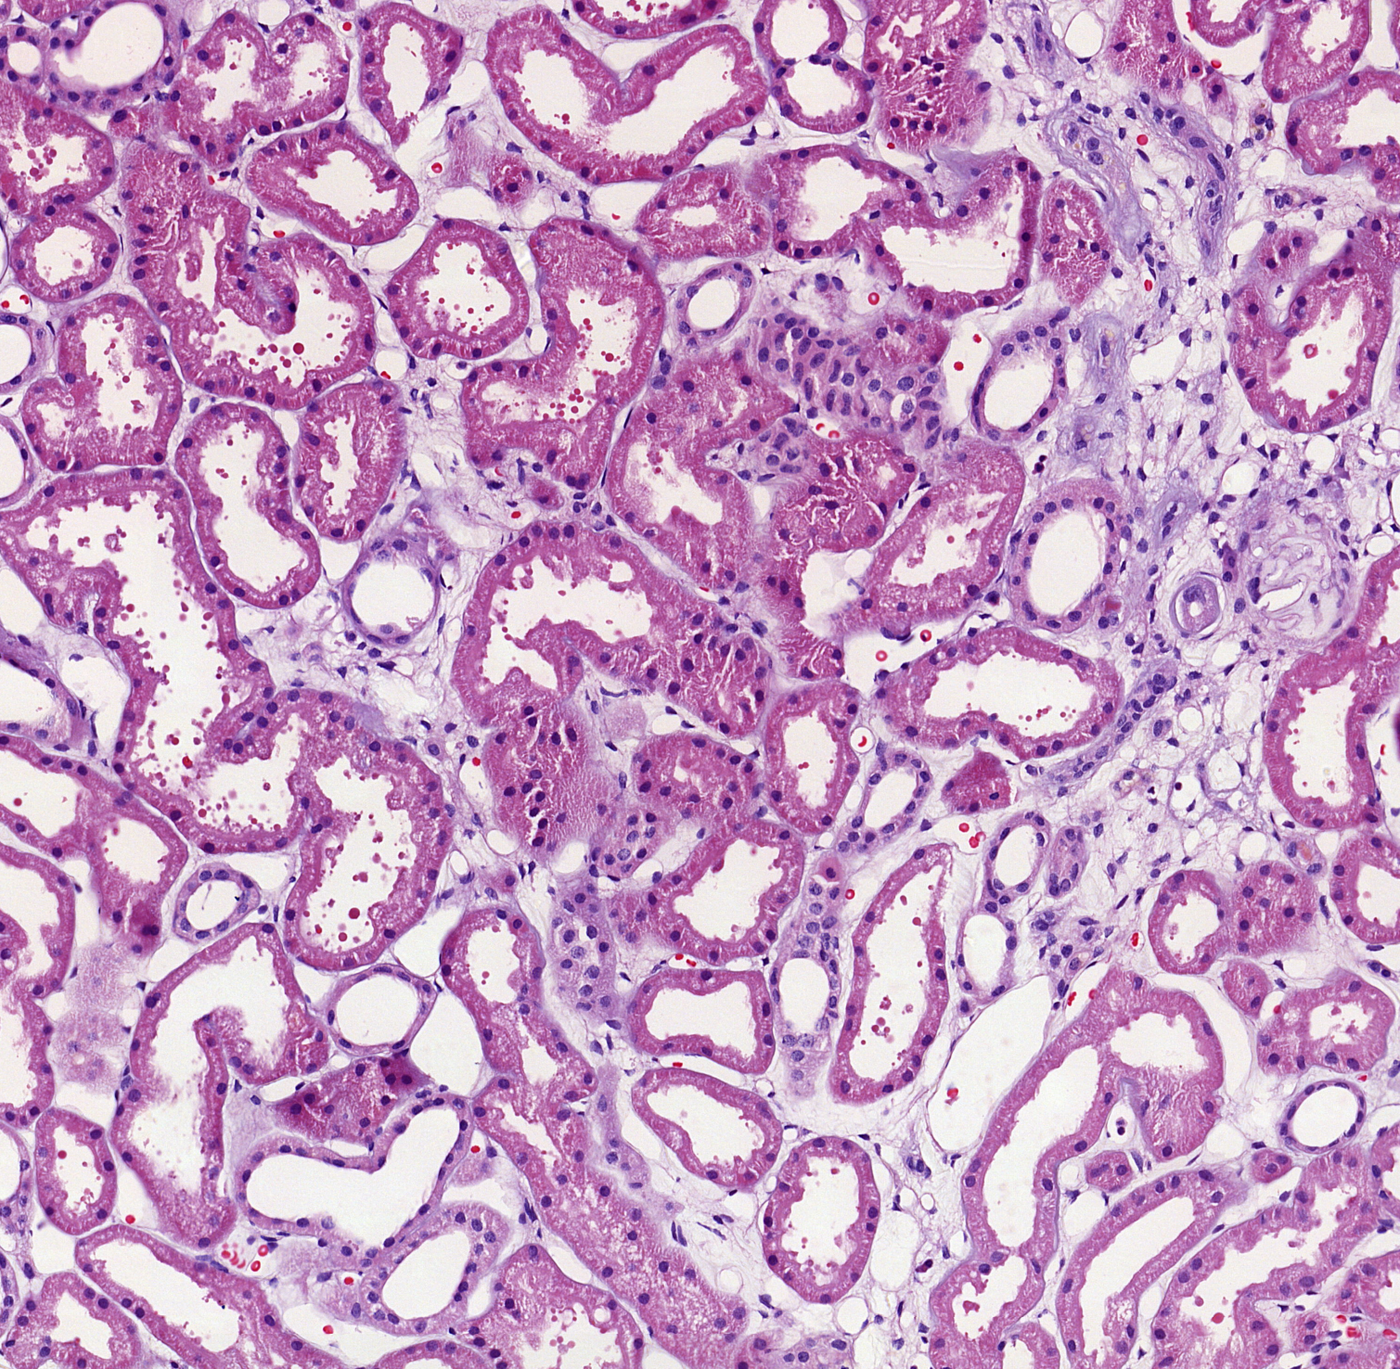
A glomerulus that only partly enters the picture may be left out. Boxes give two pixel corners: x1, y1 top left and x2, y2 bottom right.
Kidney tissue section.
This field holds no glomerulus.